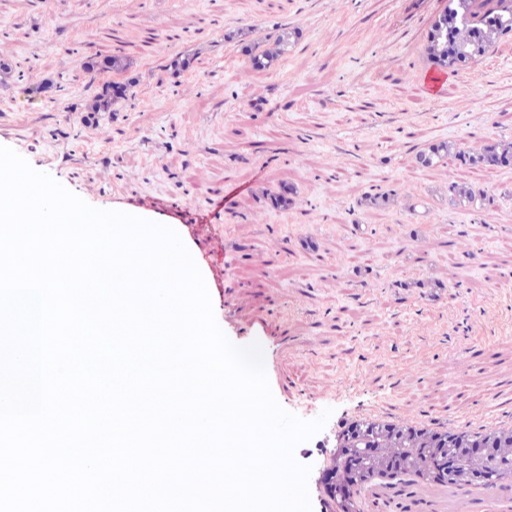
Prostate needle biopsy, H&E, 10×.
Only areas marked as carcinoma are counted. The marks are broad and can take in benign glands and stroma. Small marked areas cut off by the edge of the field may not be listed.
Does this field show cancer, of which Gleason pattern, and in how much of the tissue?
Yes: prostatic adenocarcinoma, Gleason pattern 5.
Pattern 5 in about 10% of the tissue.